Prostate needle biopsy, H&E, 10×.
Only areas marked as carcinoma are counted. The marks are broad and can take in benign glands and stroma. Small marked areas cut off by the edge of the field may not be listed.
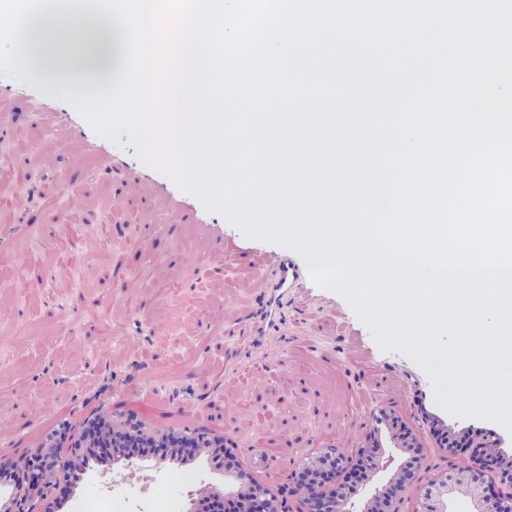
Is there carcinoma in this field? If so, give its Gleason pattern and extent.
No carcinoma. Benign prostate.